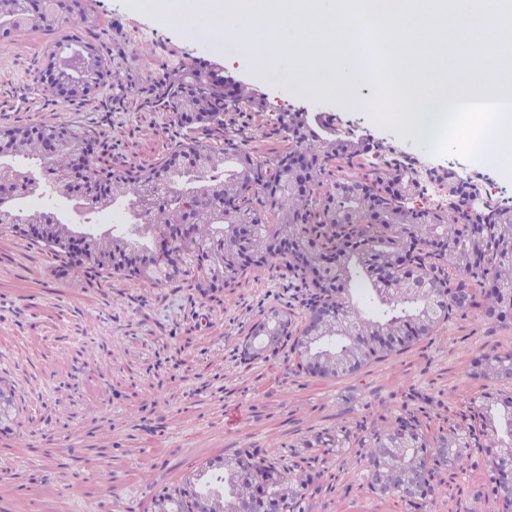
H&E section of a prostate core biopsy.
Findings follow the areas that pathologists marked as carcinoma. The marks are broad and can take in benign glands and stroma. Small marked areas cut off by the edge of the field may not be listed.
Adenocarcinoma of the prostate, Gleason pattern 4 in about 65% of the tissue.